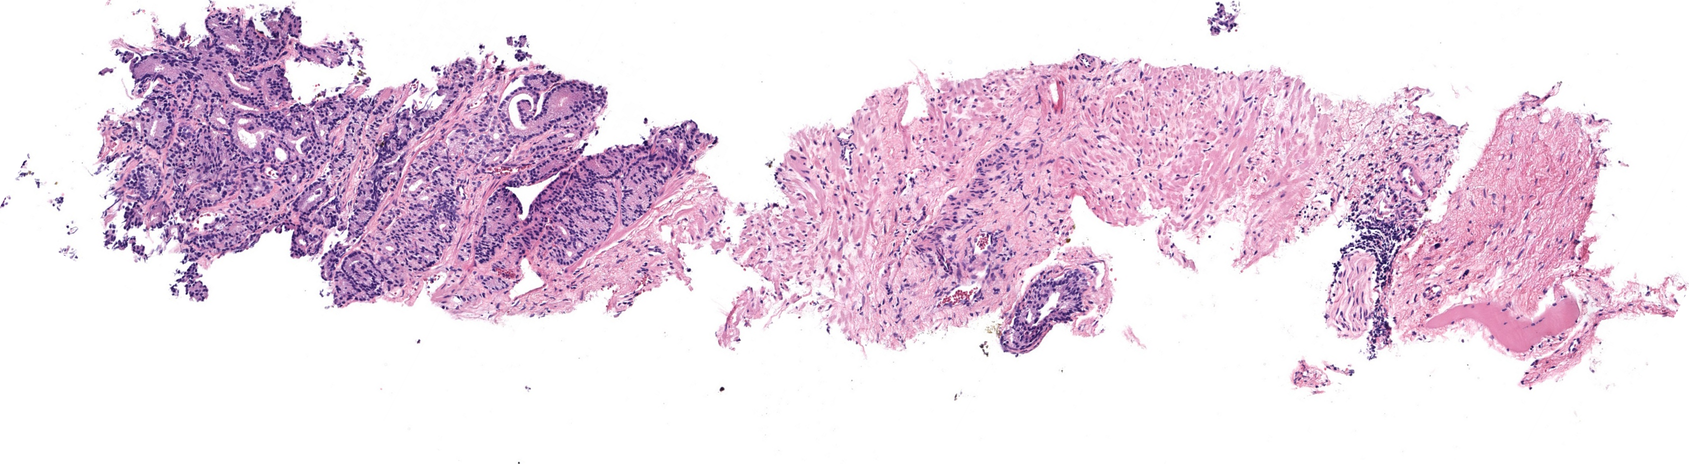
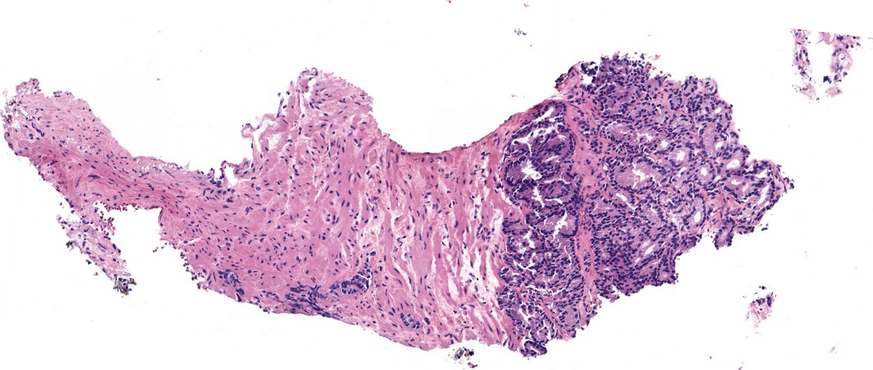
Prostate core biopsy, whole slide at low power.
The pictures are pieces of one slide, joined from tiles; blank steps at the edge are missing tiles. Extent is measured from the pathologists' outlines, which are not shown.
Adenocarcinoma of the prostate, Gleason score 4+4=8, grade group 4.
Carcinoma involves about 25% of the tissue.